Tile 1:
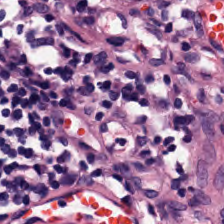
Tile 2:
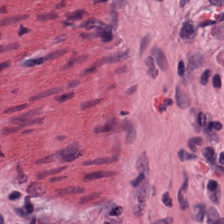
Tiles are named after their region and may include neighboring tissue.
Gastric cancer specimens, H&E, small tiles scanned at 20×.
Tile 1: lymphocyte aggregate.
Tile 2: muscle.